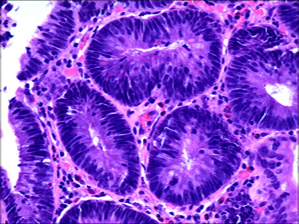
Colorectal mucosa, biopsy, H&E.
Impression: low-grade dysplasia (intraepithelial neoplasia).